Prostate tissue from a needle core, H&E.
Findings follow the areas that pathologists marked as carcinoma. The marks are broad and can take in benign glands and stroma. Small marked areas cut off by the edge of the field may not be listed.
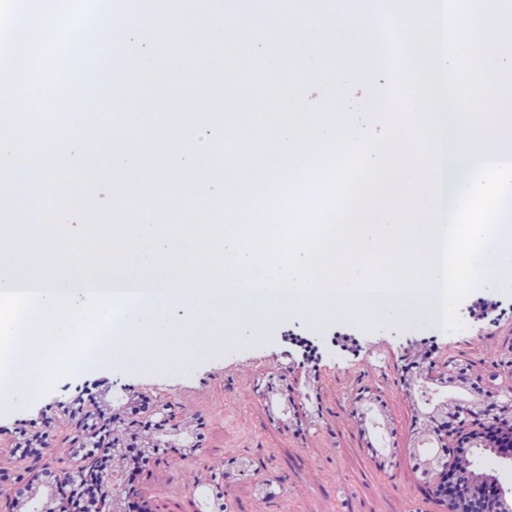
Adenocarcinoma, Gleason pattern 4 in about 65% of the tissue.